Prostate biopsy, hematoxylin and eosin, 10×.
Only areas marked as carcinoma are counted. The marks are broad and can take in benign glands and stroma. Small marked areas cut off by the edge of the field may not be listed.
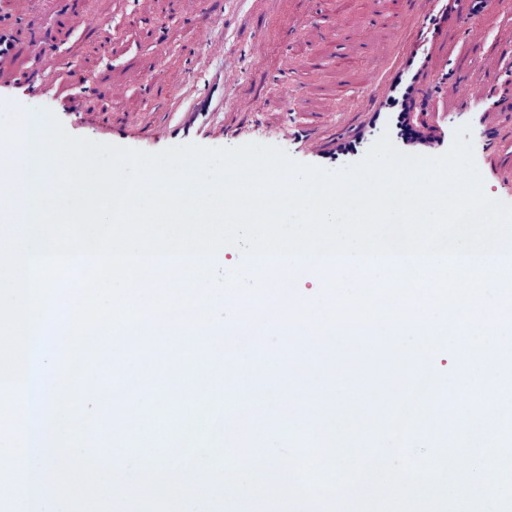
Benign prostatic tissue; no carcinoma.